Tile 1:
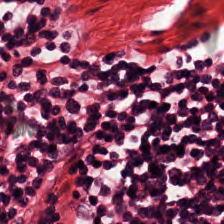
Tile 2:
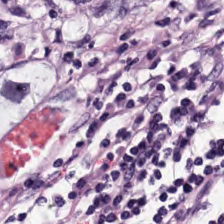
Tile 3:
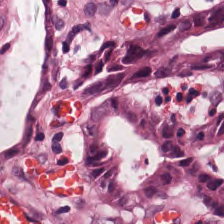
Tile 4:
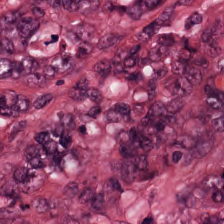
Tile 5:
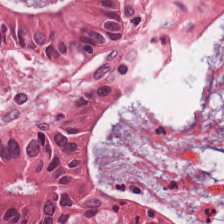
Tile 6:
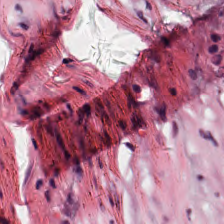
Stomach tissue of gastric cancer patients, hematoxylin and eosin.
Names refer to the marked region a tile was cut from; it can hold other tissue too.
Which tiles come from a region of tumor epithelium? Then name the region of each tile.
Tiles 3, 4 and 5.
Tile 1: lymphocyte aggregate.
Tile 2: lymphocyte aggregate.
Tile 3: tumor epithelium.
Tile 4: tumor epithelium.
Tile 5: tumor epithelium.
Tile 6: smooth muscle.